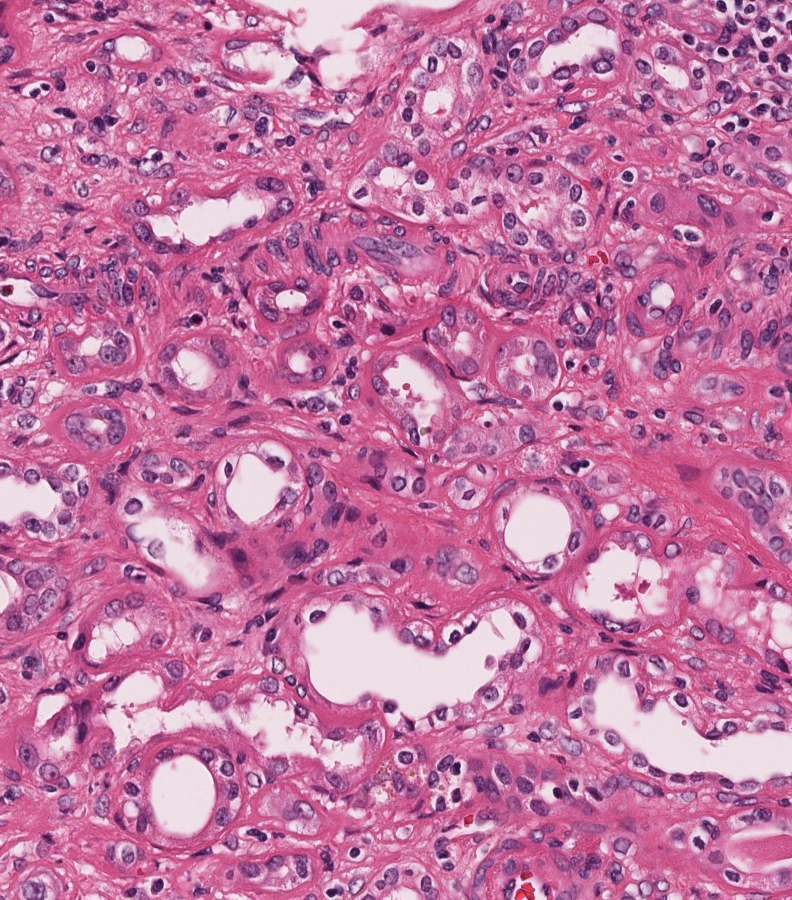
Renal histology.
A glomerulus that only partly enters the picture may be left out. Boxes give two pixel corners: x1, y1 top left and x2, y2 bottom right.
This field holds no glomerulus.